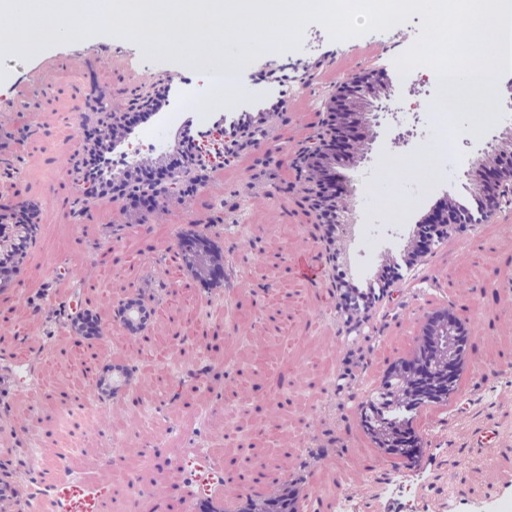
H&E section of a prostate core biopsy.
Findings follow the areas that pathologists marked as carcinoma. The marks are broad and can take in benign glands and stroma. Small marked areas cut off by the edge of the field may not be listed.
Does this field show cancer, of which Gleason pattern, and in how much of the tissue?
Yes: adenocarcinoma, Gleason pattern 3.
Pattern 3 in about 15% of the tissue.